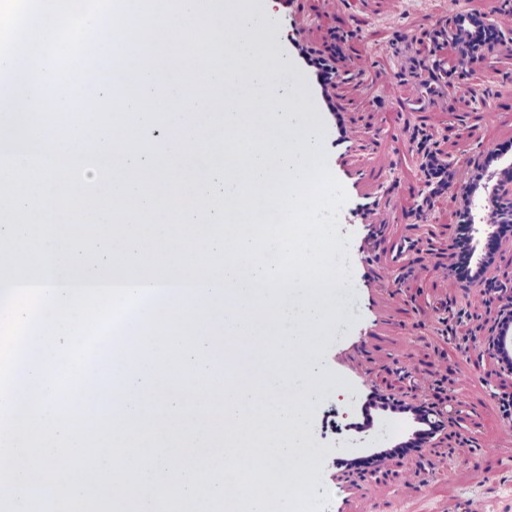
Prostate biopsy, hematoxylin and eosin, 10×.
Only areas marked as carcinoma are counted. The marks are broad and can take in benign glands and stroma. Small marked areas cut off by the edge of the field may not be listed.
Benign prostatic tissue; no carcinoma.